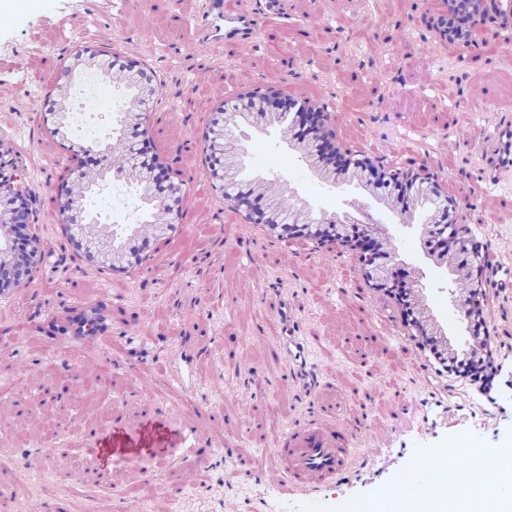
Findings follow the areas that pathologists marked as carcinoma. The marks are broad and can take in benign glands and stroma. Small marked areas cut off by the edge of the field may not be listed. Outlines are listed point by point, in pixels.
H&E section of a prostate core biopsy.
No carcinoma. Benign prostate.